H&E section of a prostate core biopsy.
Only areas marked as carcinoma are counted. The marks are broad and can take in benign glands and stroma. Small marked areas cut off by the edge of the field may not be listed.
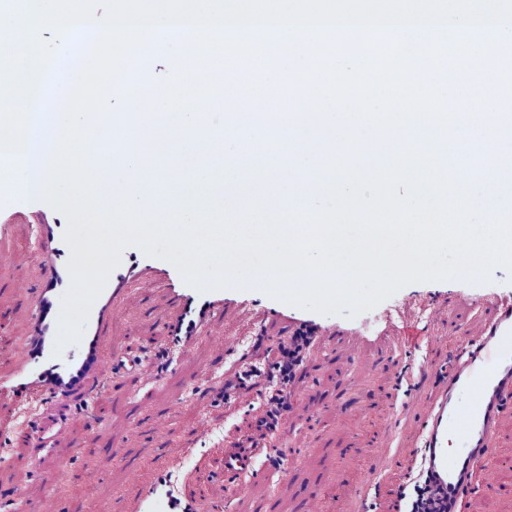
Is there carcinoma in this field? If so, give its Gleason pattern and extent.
No carcinoma. Benign prostate.